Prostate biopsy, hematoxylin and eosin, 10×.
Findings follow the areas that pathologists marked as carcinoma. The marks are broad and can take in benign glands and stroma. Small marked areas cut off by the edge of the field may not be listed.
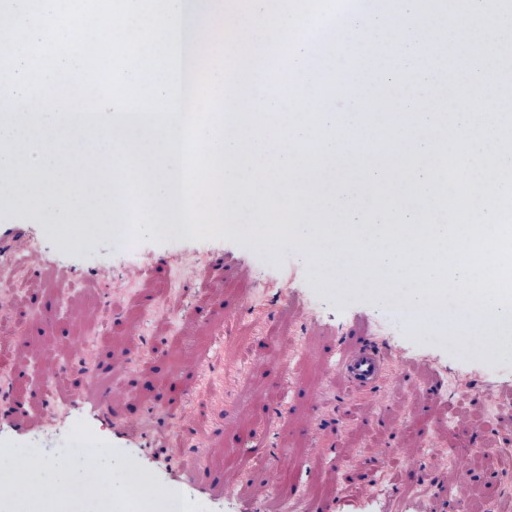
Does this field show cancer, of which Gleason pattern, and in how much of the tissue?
No carcinoma. Benign prostate.